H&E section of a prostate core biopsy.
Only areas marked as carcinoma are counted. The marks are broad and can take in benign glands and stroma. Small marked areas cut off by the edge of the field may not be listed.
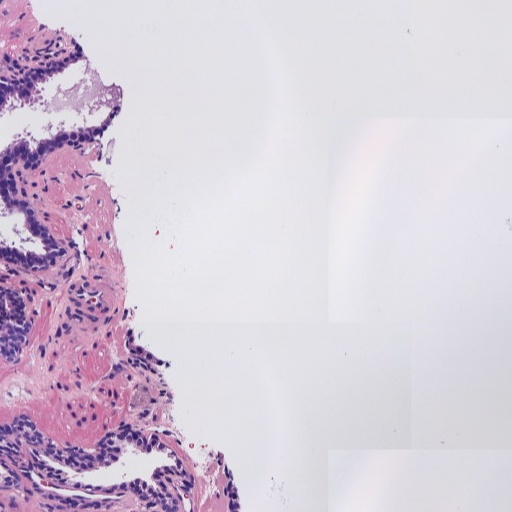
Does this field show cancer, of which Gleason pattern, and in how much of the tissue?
Benign prostatic tissue; no carcinoma.